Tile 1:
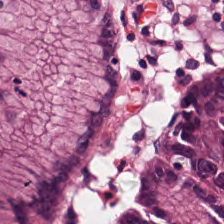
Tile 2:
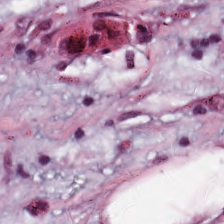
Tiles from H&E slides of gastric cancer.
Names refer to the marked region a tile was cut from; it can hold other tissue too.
Tile 1: normal gastric mucosa.
Tile 2: mucin.